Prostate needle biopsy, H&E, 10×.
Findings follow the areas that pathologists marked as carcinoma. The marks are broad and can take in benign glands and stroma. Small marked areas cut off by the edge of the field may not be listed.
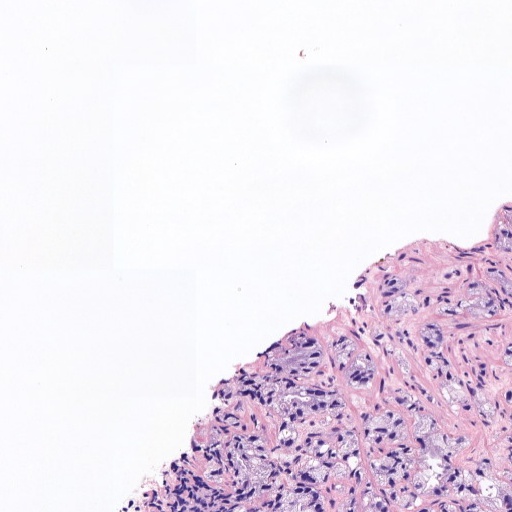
Diagnosis: adenocarcinoma of the prostate
Gleason pattern 5: about 40% of the tissue